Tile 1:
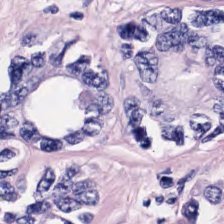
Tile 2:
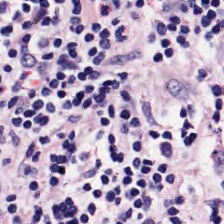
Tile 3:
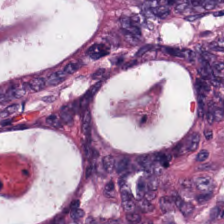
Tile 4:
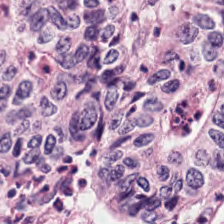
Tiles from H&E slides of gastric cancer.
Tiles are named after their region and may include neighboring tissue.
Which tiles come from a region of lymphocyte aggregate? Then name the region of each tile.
Tile 2.
Tile 1: tumor epithelium.
Tile 2: lymphocyte aggregate.
Tile 3: tumor epithelium.
Tile 4: tumor epithelium.